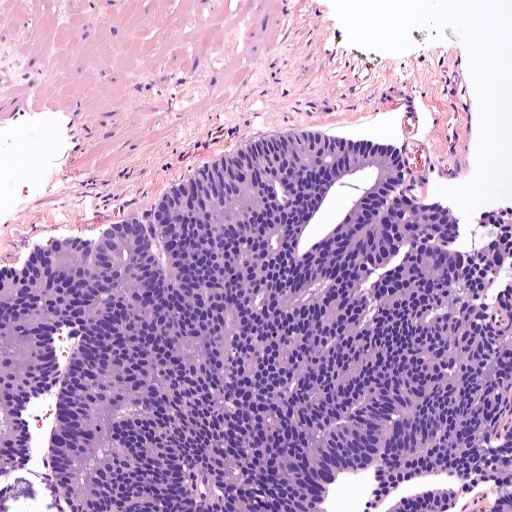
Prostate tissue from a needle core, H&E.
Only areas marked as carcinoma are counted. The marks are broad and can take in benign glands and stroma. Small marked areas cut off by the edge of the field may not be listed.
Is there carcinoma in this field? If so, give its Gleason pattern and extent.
Yes: adenocarcinoma, Gleason pattern 4.
Pattern 4 in about 60% of the tissue.
There is a cribriform component.